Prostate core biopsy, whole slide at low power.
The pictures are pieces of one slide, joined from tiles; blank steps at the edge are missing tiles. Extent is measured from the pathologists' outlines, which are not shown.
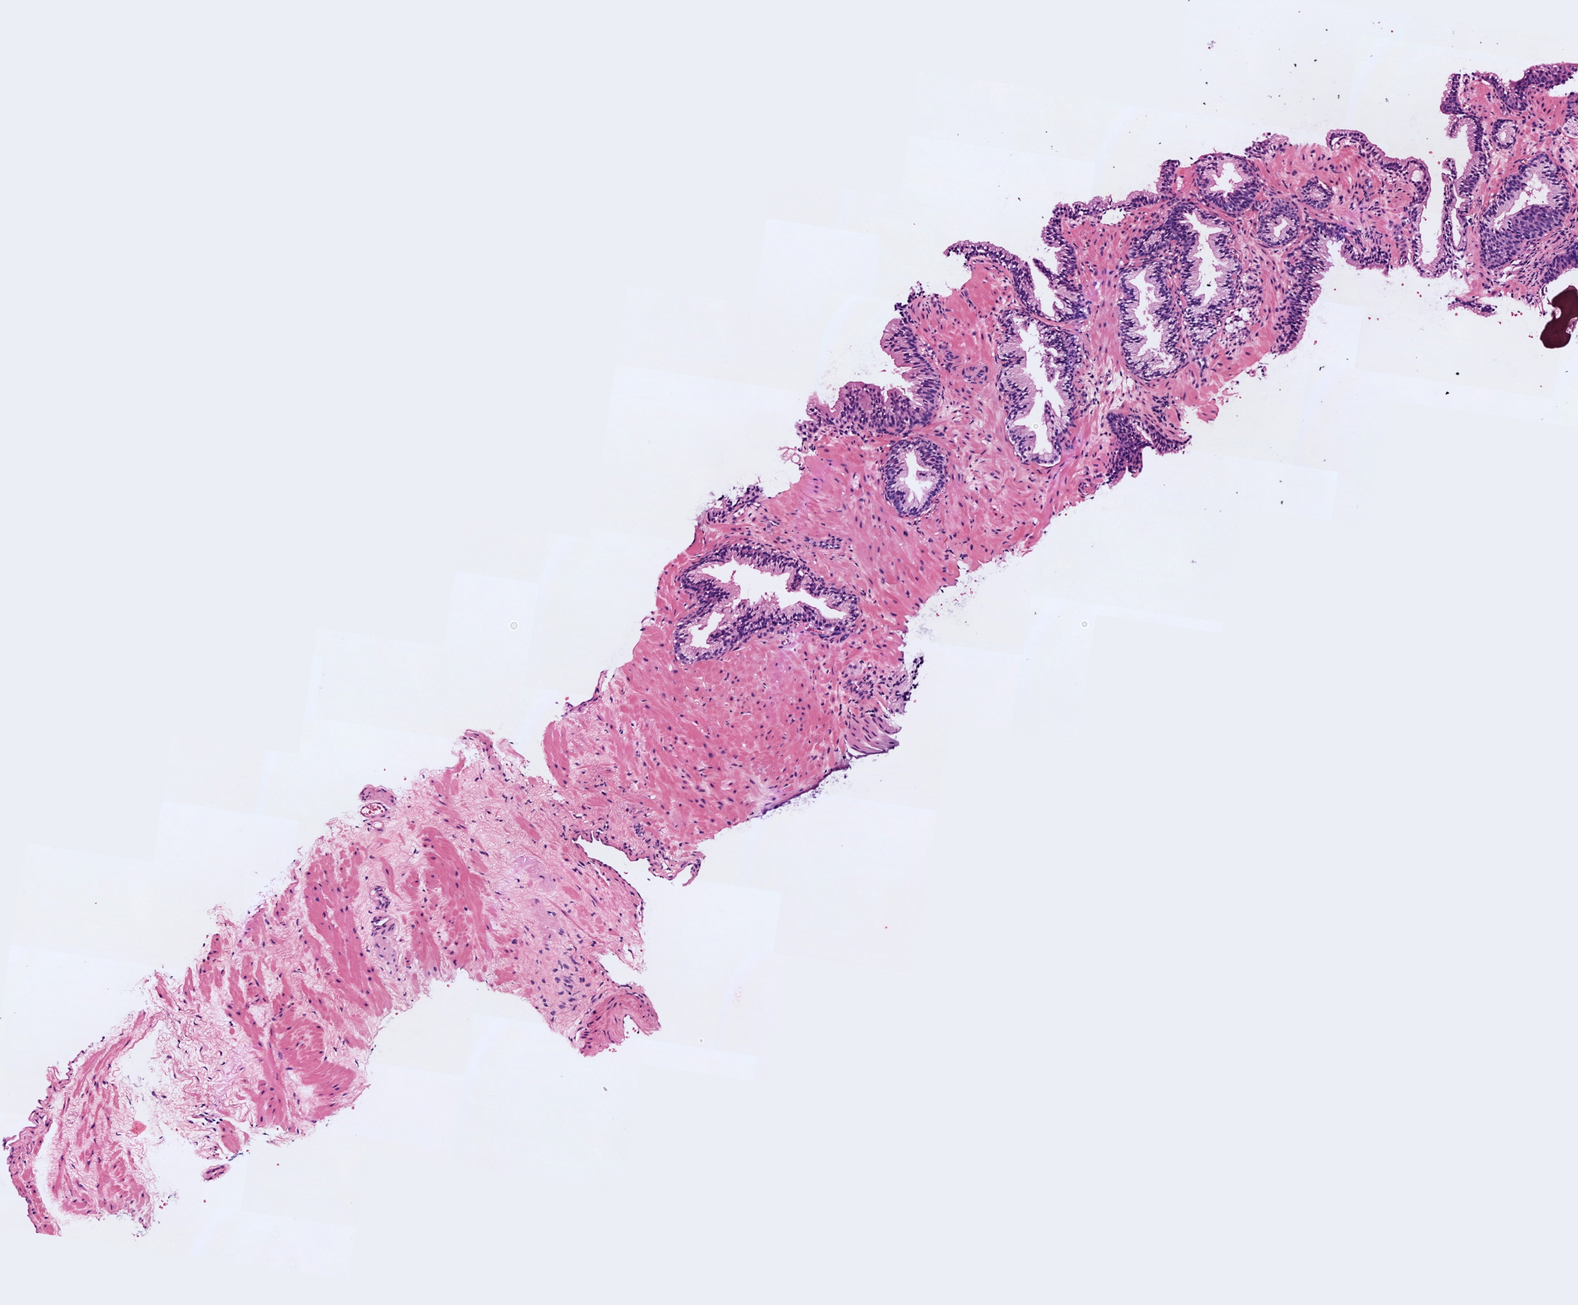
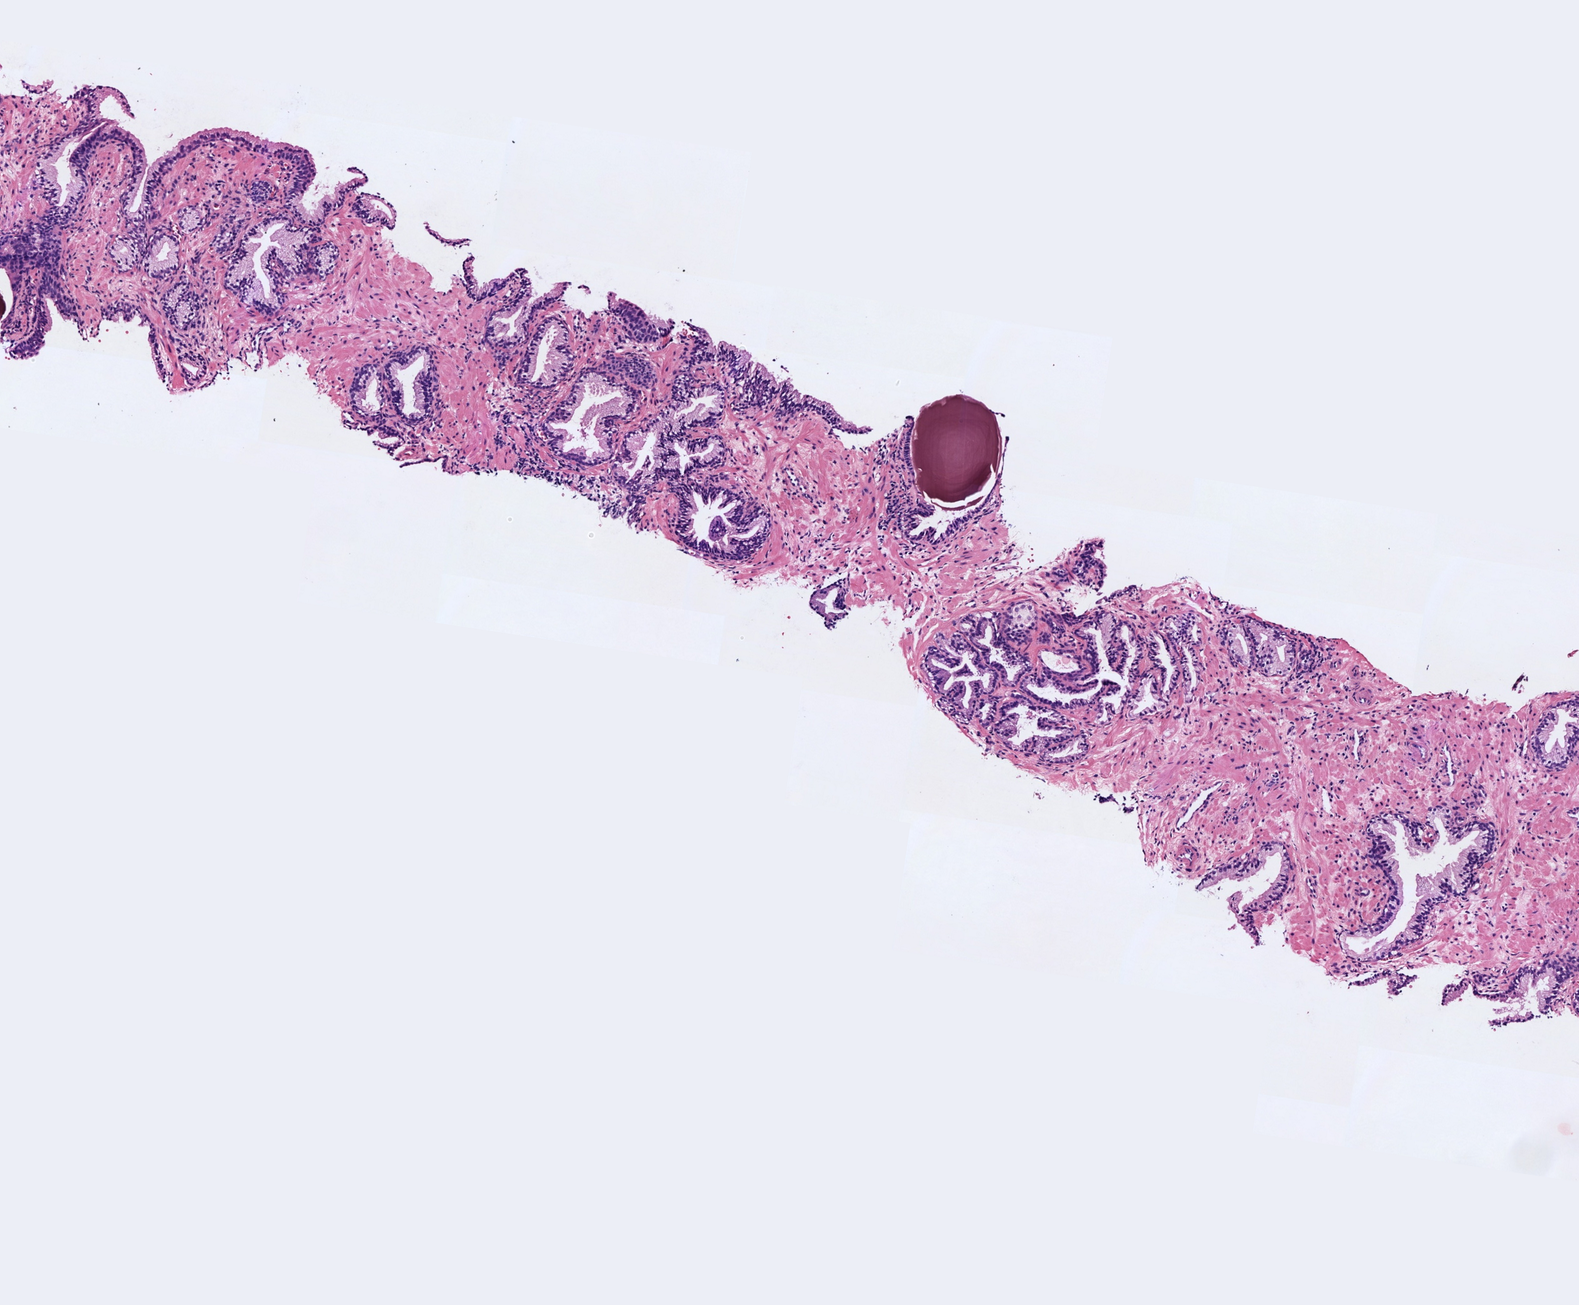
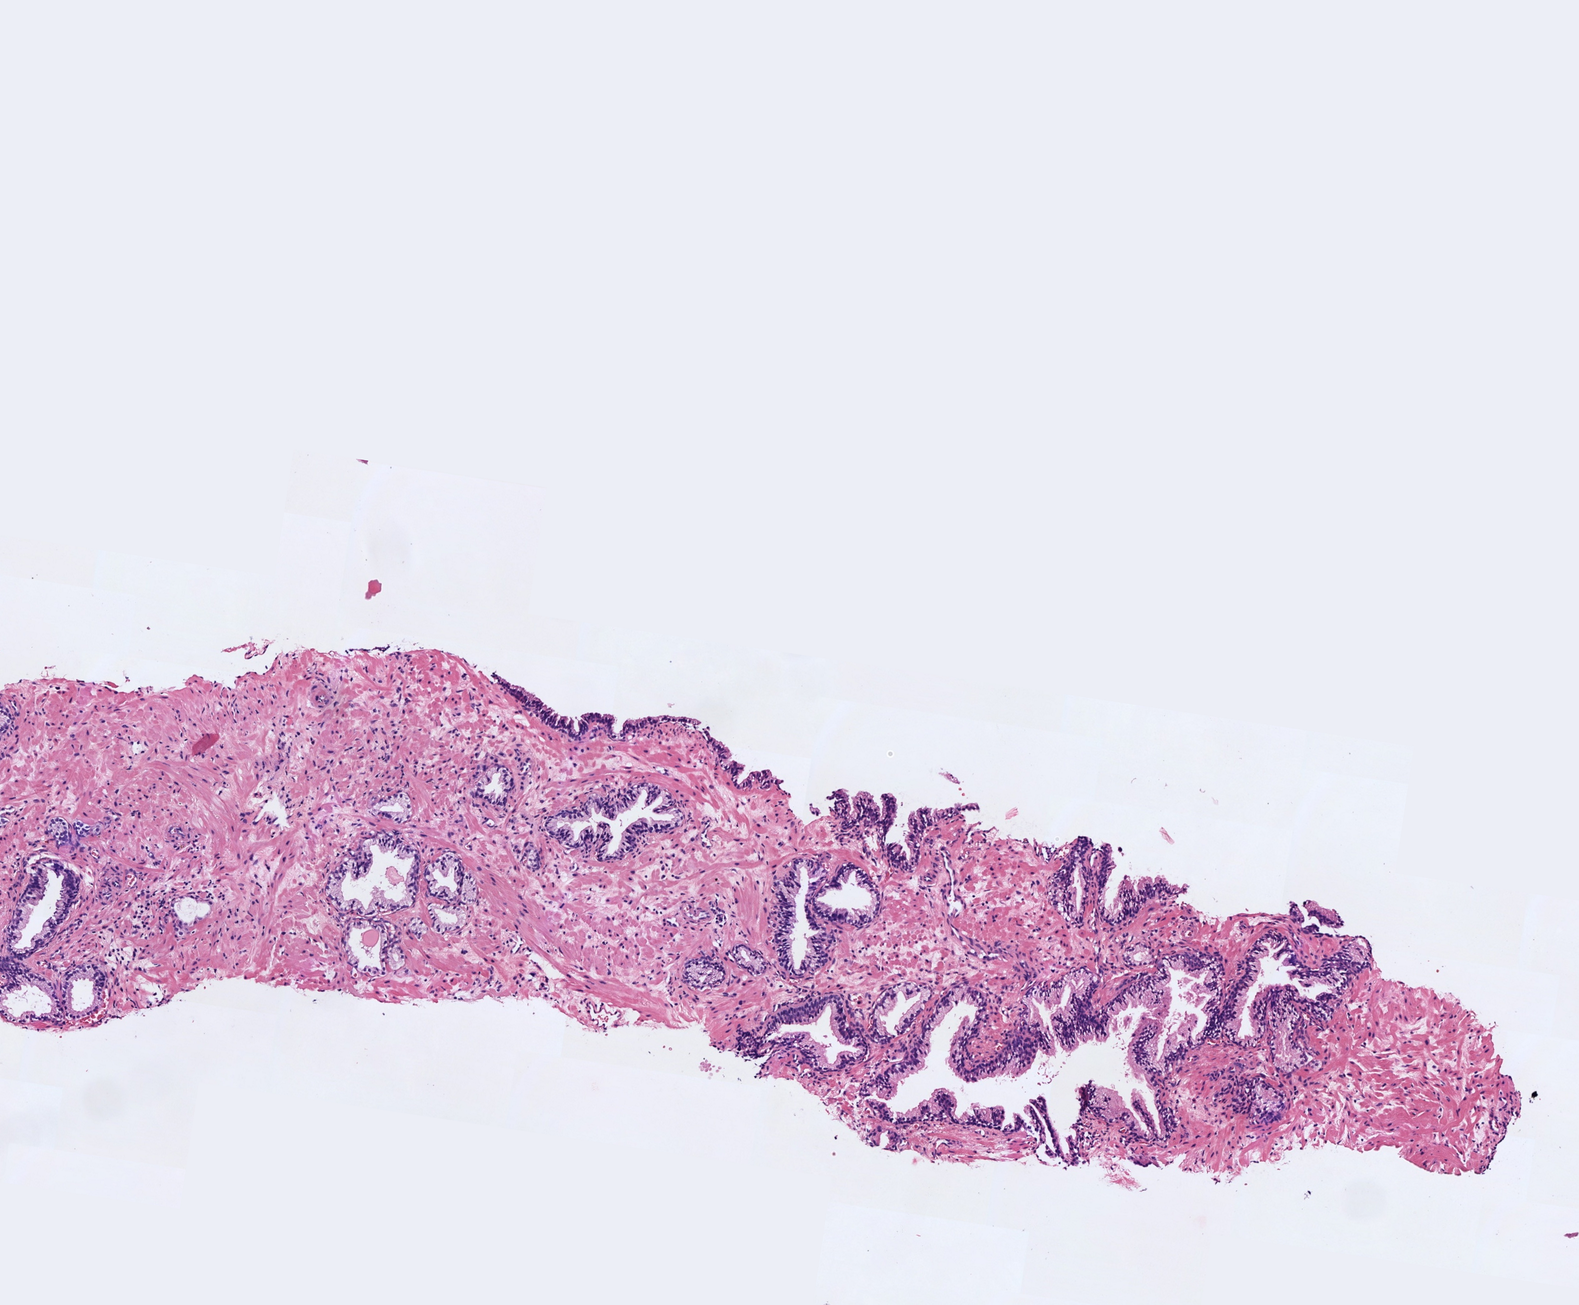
Diagnosis: benign prostatic tissue, negative for malignancy.